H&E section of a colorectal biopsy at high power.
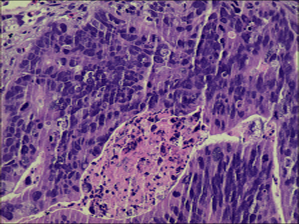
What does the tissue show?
Colorectal adenocarcinoma.